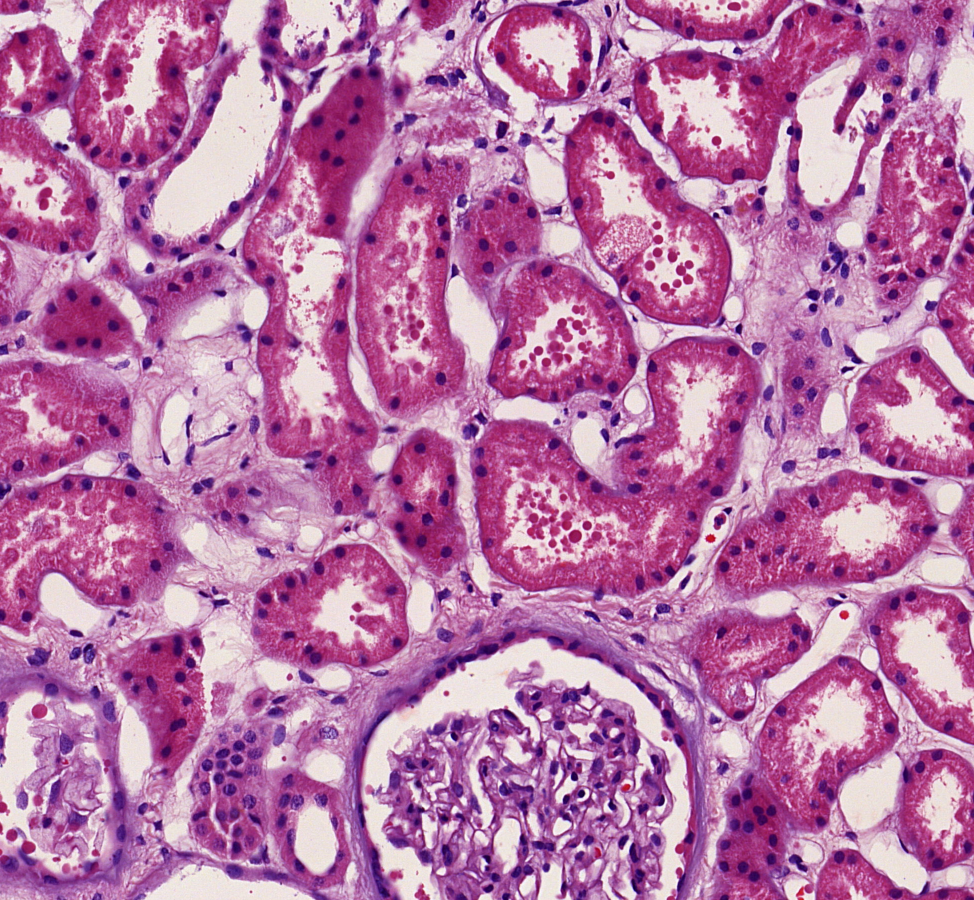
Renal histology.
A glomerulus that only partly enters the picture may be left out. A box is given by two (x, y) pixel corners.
One normal glomerulus.
Normal:
- (321, 624)-(715, 899) (cut by the edge)